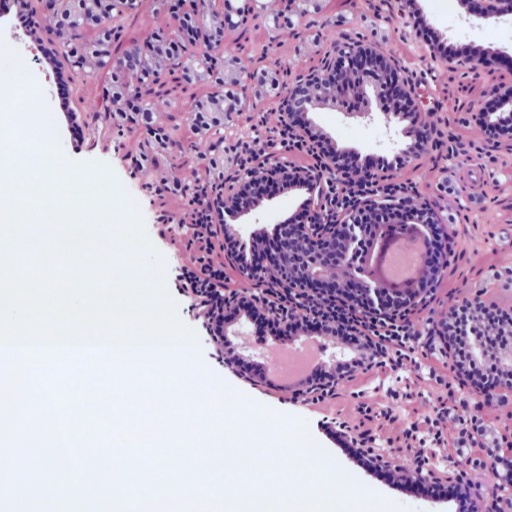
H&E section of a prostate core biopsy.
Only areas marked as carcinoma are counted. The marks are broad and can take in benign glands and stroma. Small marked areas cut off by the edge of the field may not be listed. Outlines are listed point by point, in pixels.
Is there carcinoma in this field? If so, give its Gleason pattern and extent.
Yes: adenocarcinoma of the prostate, Gleason pattern 4.
Pattern 4 in about 25% of the tissue.
Cribriform pattern: absent.
Pattern 4:
(52, 0) (80, 27) (62, 44) (72, 88) (127, 138) (162, 142) (163, 193) (172, 206) (245, 167) (235, 131) (293, 84) (278, 42) (348, 2)
(458, 400) (439, 419) (435, 433) (448, 480) (484, 511) (511, 511) (511, 412) (483, 400)